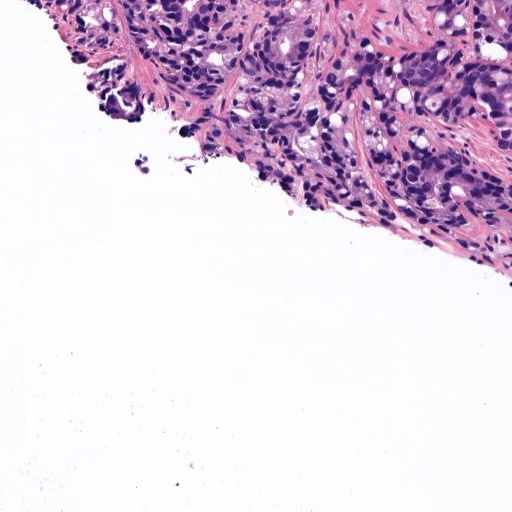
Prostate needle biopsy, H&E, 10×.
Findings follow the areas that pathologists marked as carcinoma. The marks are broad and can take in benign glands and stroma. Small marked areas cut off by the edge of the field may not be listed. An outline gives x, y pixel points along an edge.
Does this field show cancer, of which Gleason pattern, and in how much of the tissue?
Yes: adenocarcinoma of the prostate, Gleason pattern 4.
Pattern 4 in about 20% of the tissue.
Pattern 4:
116,0 140,60 162,84 190,100 220,96 225,82 214,93 234,20 241,25 243,0
427,0 435,4 428,13 431,27 471,35 478,60 428,85 421,108 446,127 475,120 500,153 511,157 511,0